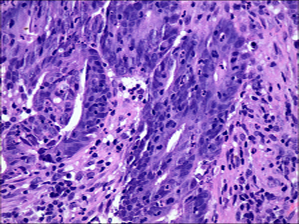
H&E section of a colorectal biopsy at high power.
Impression: colorectal adenocarcinoma.